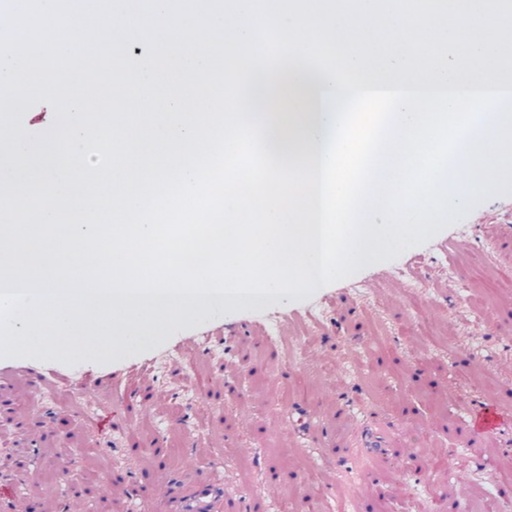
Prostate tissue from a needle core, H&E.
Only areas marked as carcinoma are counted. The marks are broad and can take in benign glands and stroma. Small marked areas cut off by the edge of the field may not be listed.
No carcinoma. Benign prostate.